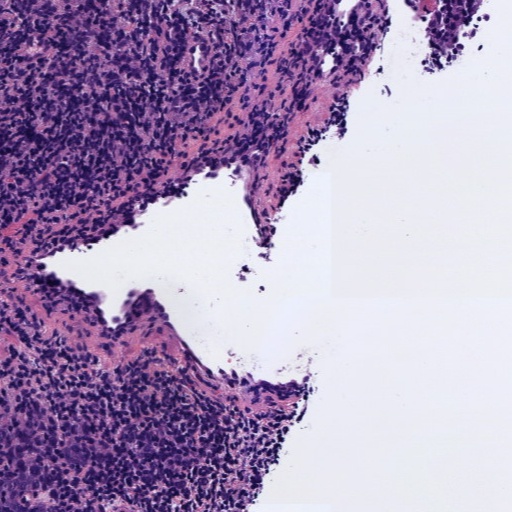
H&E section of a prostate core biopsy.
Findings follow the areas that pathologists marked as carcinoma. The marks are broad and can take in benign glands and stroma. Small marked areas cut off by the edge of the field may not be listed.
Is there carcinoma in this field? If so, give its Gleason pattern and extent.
Yes: prostatic adenocarcinoma, Gleason pattern 5.
Pattern 5 in about 60% of the tissue.